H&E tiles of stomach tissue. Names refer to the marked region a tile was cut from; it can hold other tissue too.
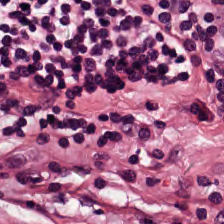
Lymphocyte aggregate.
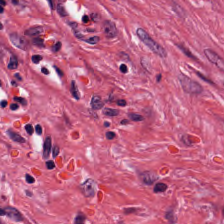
Stroma.
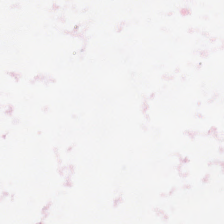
Mucin.
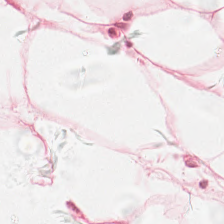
Adipose tissue.
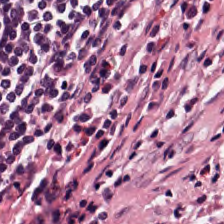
Lymphocyte aggregate.
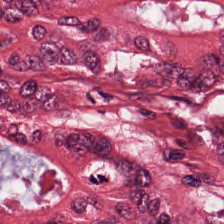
Tumor epithelium.